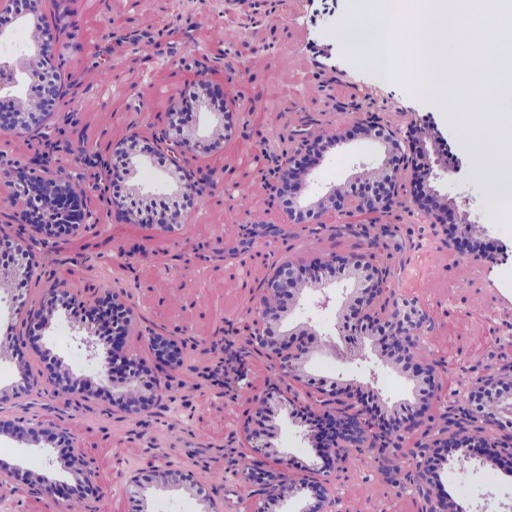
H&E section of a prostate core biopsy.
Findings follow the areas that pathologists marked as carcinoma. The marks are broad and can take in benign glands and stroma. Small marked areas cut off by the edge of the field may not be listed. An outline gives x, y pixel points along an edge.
No carcinoma. Benign prostate.